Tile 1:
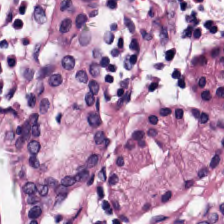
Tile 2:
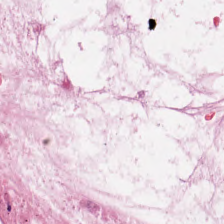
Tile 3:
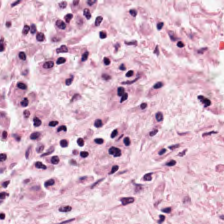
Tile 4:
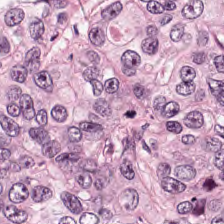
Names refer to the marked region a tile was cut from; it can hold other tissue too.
Tiles from H&E slides of gastric cancer.
Tile 1: normal mucosa.
Tile 2: mucus.
Tile 3: stroma.
Tile 4: tumor epithelium.